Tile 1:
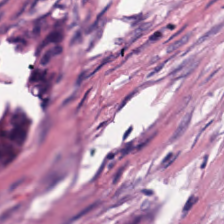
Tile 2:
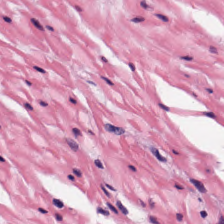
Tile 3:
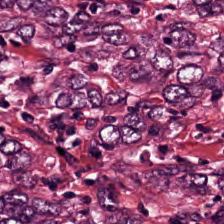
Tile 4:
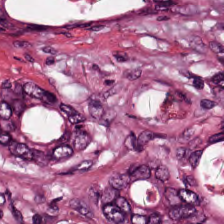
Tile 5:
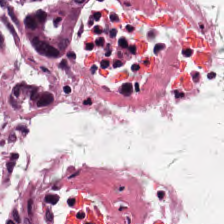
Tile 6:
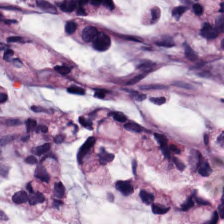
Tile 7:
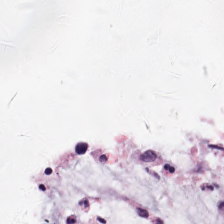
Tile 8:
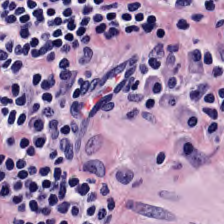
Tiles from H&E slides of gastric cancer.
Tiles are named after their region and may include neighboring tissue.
Tile 1: stroma.
Tile 2: smooth muscle.
Tile 3: tumor epithelium.
Tile 4: tumor epithelium.
Tile 5: debris.
Tile 6: tumor epithelium.
Tile 7: mucin.
Tile 8: lymphocyte aggregate.